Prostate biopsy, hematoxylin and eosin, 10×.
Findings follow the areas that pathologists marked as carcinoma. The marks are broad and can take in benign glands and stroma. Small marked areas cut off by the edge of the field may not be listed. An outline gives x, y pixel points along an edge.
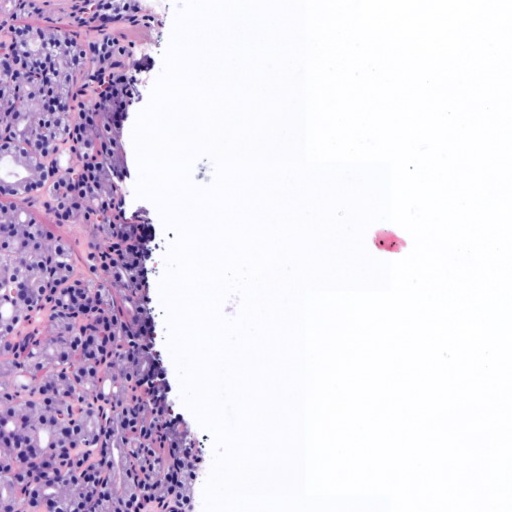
Adenocarcinoma of the prostate, Gleason pattern 4 in about 85% of the tissue.
No cribriform glands.
Pattern 4:
(0, 0) (0, 511) (189, 511) (105, 196) (134, 0)